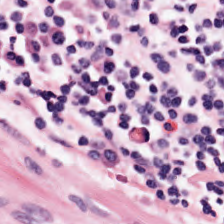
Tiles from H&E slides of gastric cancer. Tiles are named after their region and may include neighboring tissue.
Tissue class: lymphocyte aggregate.
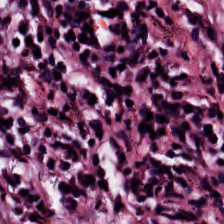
Tissue class: lymphocyte aggregate.
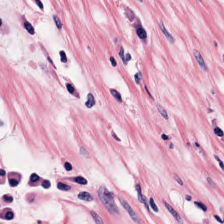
Tissue class: muscle.
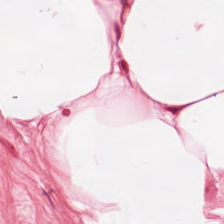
Tissue class: adipose tissue.
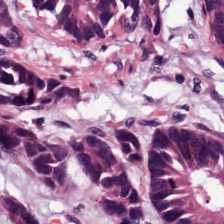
Tissue class: tumor epithelium.
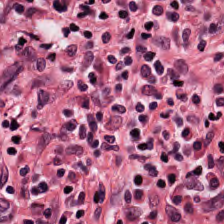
Tissue class: lymphocyte aggregate.